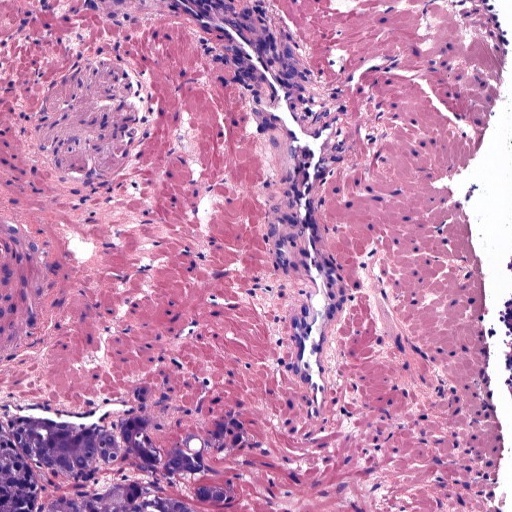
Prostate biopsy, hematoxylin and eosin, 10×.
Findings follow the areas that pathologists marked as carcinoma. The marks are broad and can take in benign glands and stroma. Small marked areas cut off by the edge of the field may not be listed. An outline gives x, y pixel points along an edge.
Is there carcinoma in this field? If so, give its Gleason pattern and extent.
Yes: prostatic adenocarcinoma, Gleason patterns 5 and 4.
Pattern 5 in under 5% and pattern 4 in under 5% of the tissue.
Pattern 5:
161,460 159,454 147,450 136,441 136,436 145,431 151,422 146,417 145,405 148,398 148,389 144,385 138,386 135,390 138,403 137,411 134,415 128,417 118,431 119,434 116,438 109,431 98,436 89,430 83,430 75,434 63,424 40,421 39,419 18,417 5,423 10,438 31,464 37,467 59,468 69,475 77,476 84,482 93,480 100,472 101,465 114,461 122,452 120,450 122,444 138,452 150,464 155,466
Pattern 4:
196,511 148,494 132,482 119,484 75,500 60,494 47,502 47,511